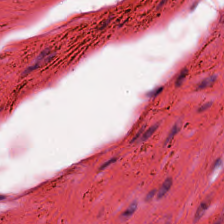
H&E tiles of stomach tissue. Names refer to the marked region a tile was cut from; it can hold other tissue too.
Region of muscle.
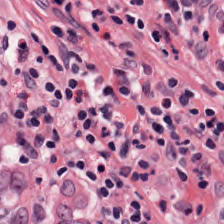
Region of lymphocyte aggregate.
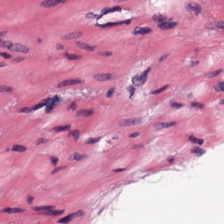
Region of muscle.
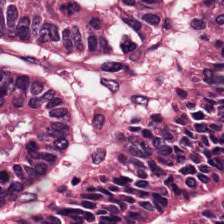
Region of tumor epithelium.
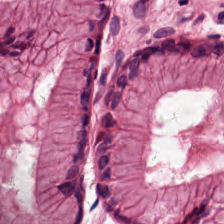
Region of normal mucosa.
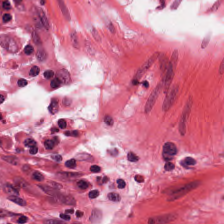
Region of muscle.